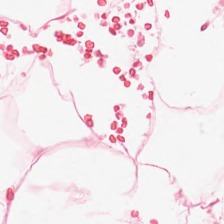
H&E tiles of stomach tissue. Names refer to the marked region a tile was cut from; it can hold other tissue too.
Tissue type: adipose tissue.
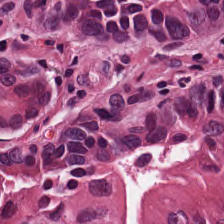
Tissue type: tumor epithelium.
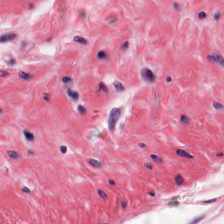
Tissue type: smooth muscle.
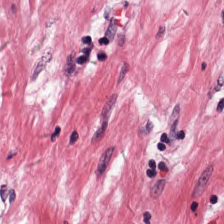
Tissue type: smooth muscle.
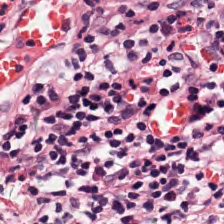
Tissue type: lymphocyte aggregate.
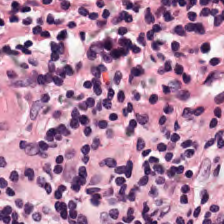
Tissue type: lymphocyte aggregate.
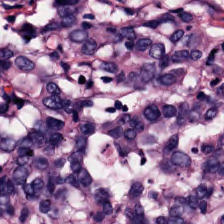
Tissue type: tumor epithelium.
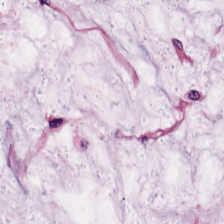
Tissue type: mucin.